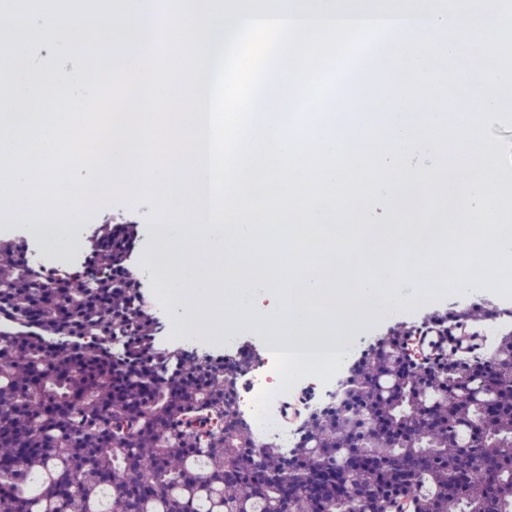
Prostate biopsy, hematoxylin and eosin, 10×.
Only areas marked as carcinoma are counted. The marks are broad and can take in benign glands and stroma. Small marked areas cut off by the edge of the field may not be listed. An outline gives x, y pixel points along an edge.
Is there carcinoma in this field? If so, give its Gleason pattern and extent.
Yes: adenocarcinoma of the prostate, Gleason pattern 4.
Pattern 4 in nearly all of the tissue.
Cribriform glands are present.
Pattern 4:
0,259 0,511 511,511 511,310 384,339 275,448 245,411 253,357 159,344 133,230 73,270